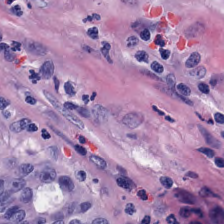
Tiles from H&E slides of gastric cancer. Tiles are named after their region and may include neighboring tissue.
Stroma.
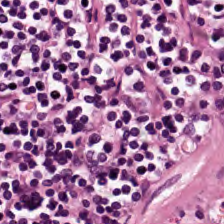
Lymphocyte aggregate.
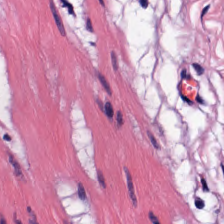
Smooth muscle.
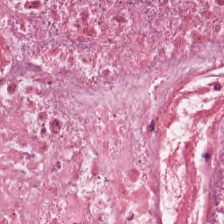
Debris.
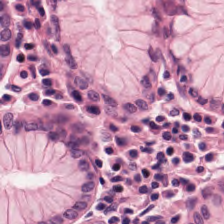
Normal gastric mucosa.
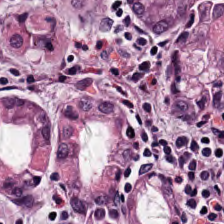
Normal gastric mucosa.
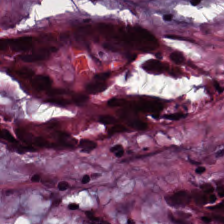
Tumor epithelium.
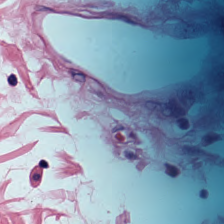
Mucin.